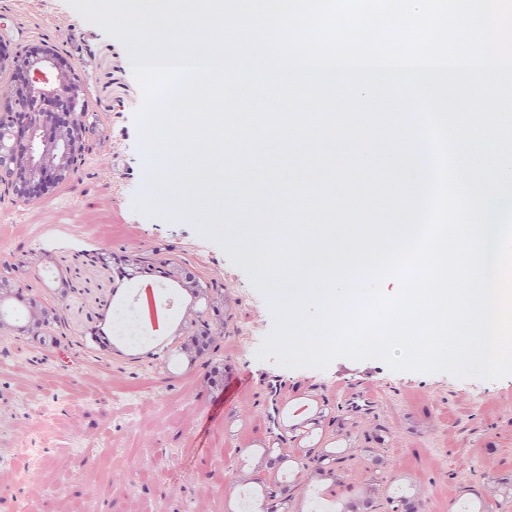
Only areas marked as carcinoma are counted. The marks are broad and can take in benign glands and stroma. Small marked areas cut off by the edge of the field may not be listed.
H&E section of a prostate core biopsy.
Diagnosis: prostatic adenocarcinoma
Gleason pattern 4: about 40% of the tissue